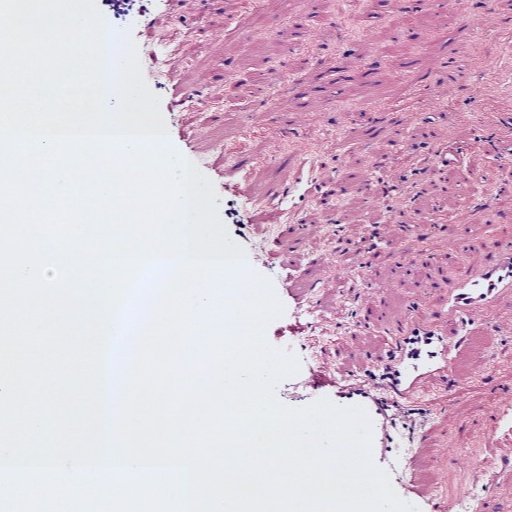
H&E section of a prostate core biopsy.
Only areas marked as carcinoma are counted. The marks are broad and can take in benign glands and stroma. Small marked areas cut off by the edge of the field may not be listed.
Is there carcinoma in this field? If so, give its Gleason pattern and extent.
Benign prostatic tissue; no carcinoma.